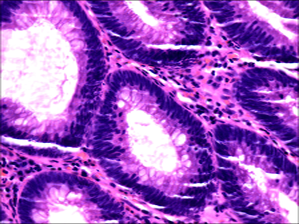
Endoscopic biopsy of the large bowel, hematoxylin and eosin.
Impression: low-grade dysplasia (intraepithelial neoplasia).